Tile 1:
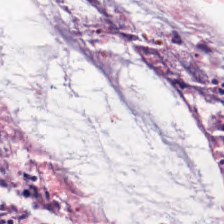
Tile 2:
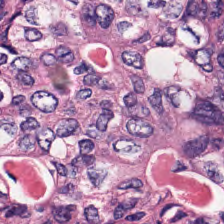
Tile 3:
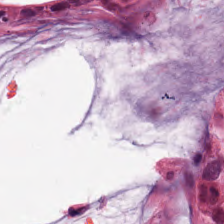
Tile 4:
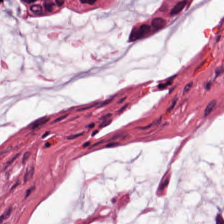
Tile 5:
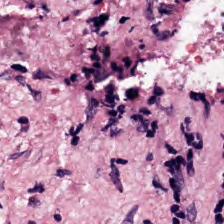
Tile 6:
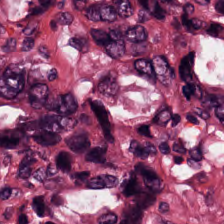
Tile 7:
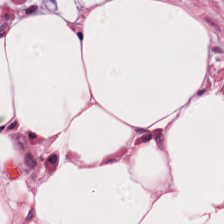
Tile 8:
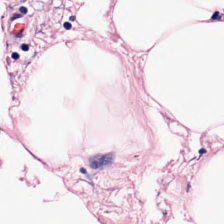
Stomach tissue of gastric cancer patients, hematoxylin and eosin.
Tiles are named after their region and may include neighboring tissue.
Tile 1: mucus.
Tile 2: tumor epithelium.
Tile 3: mucus.
Tile 4: muscle.
Tile 5: debris.
Tile 6: tumor epithelium.
Tile 7: adipose tissue.
Tile 8: adipose tissue.